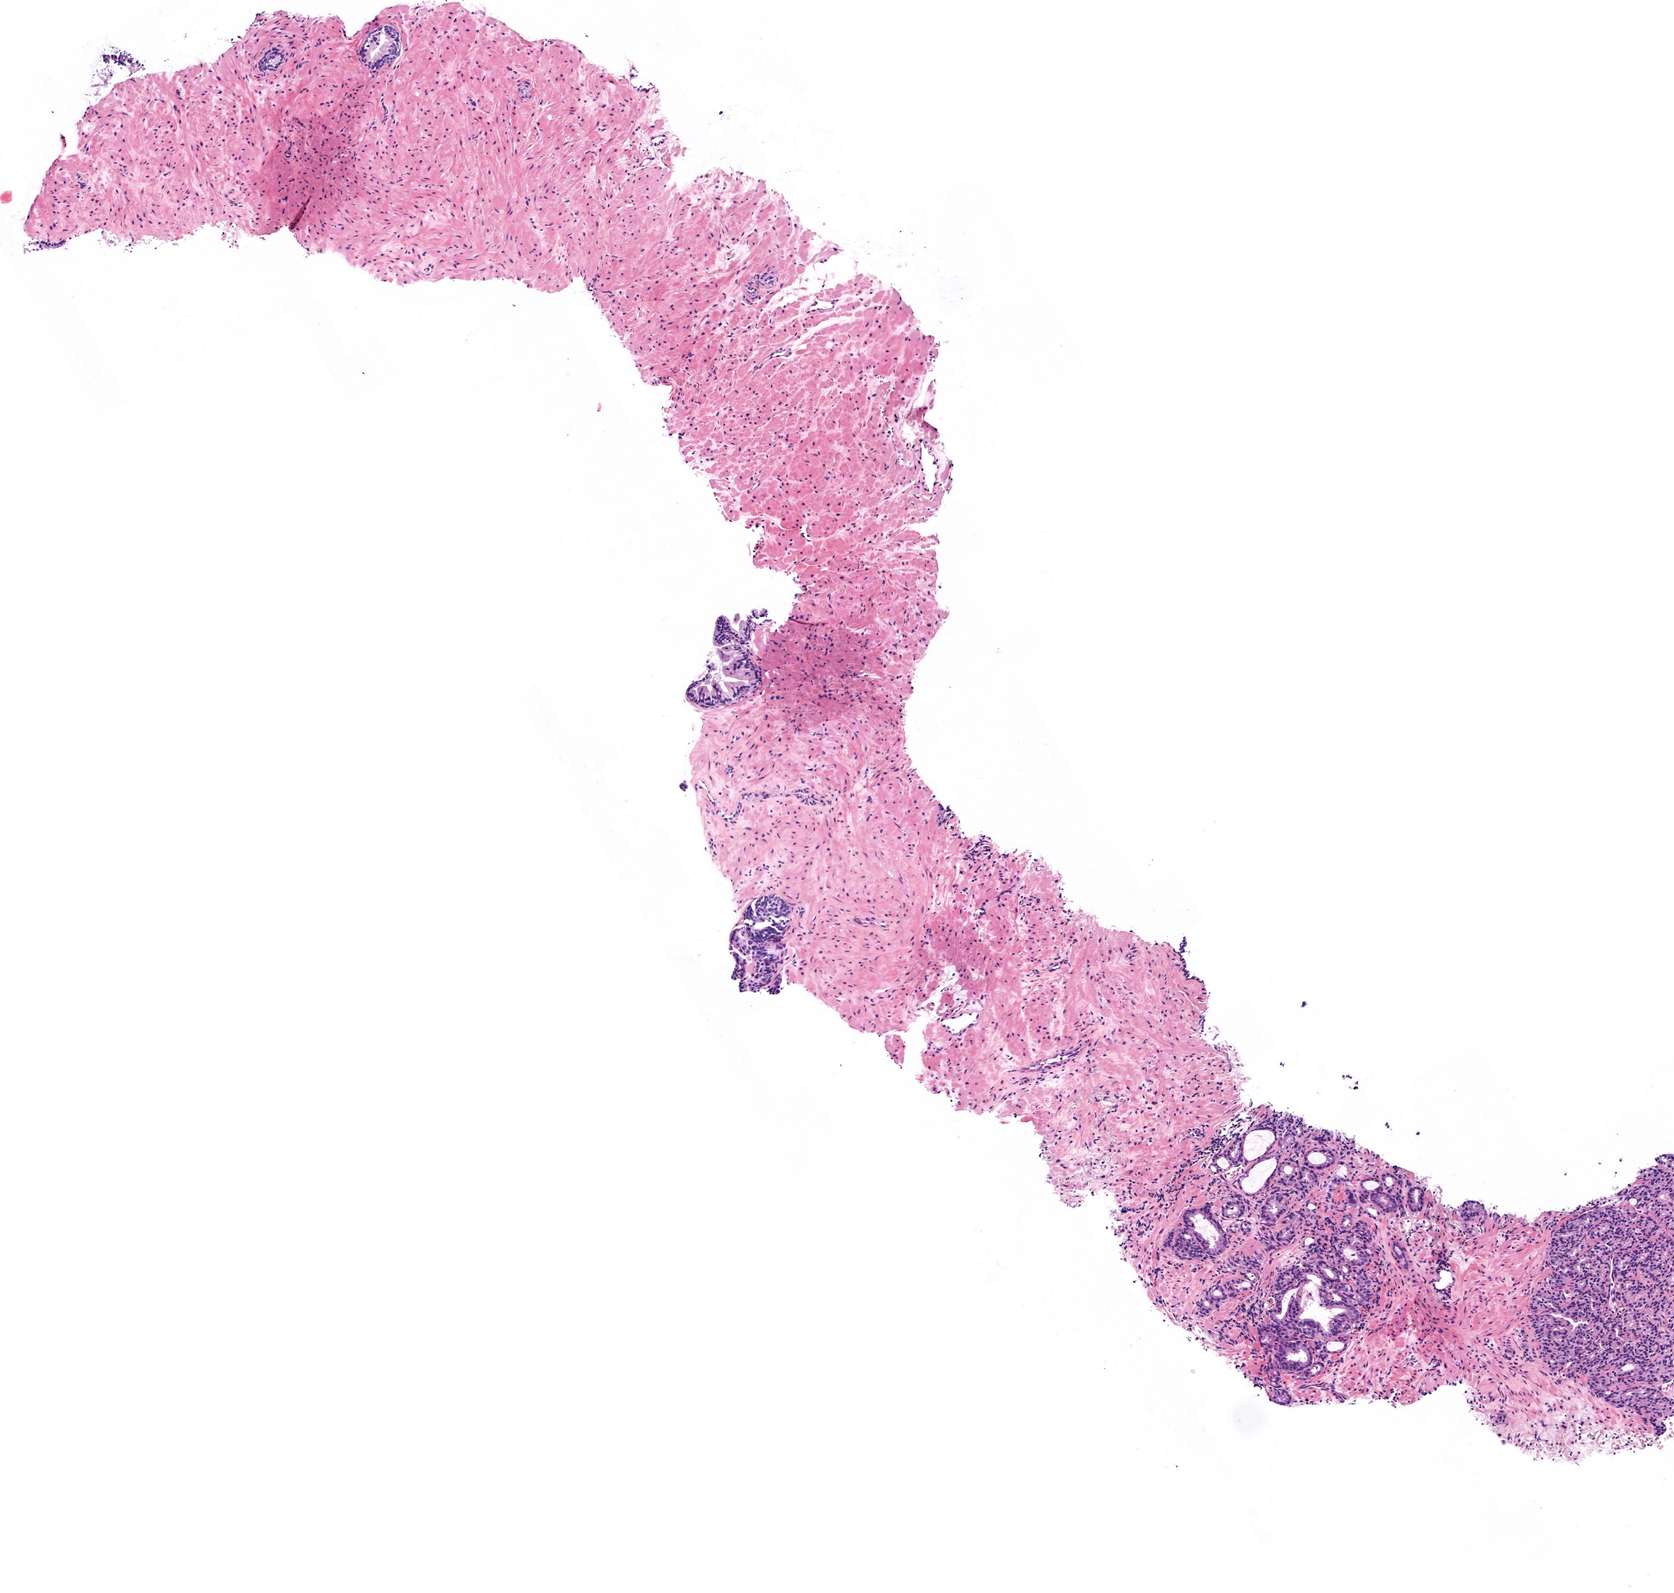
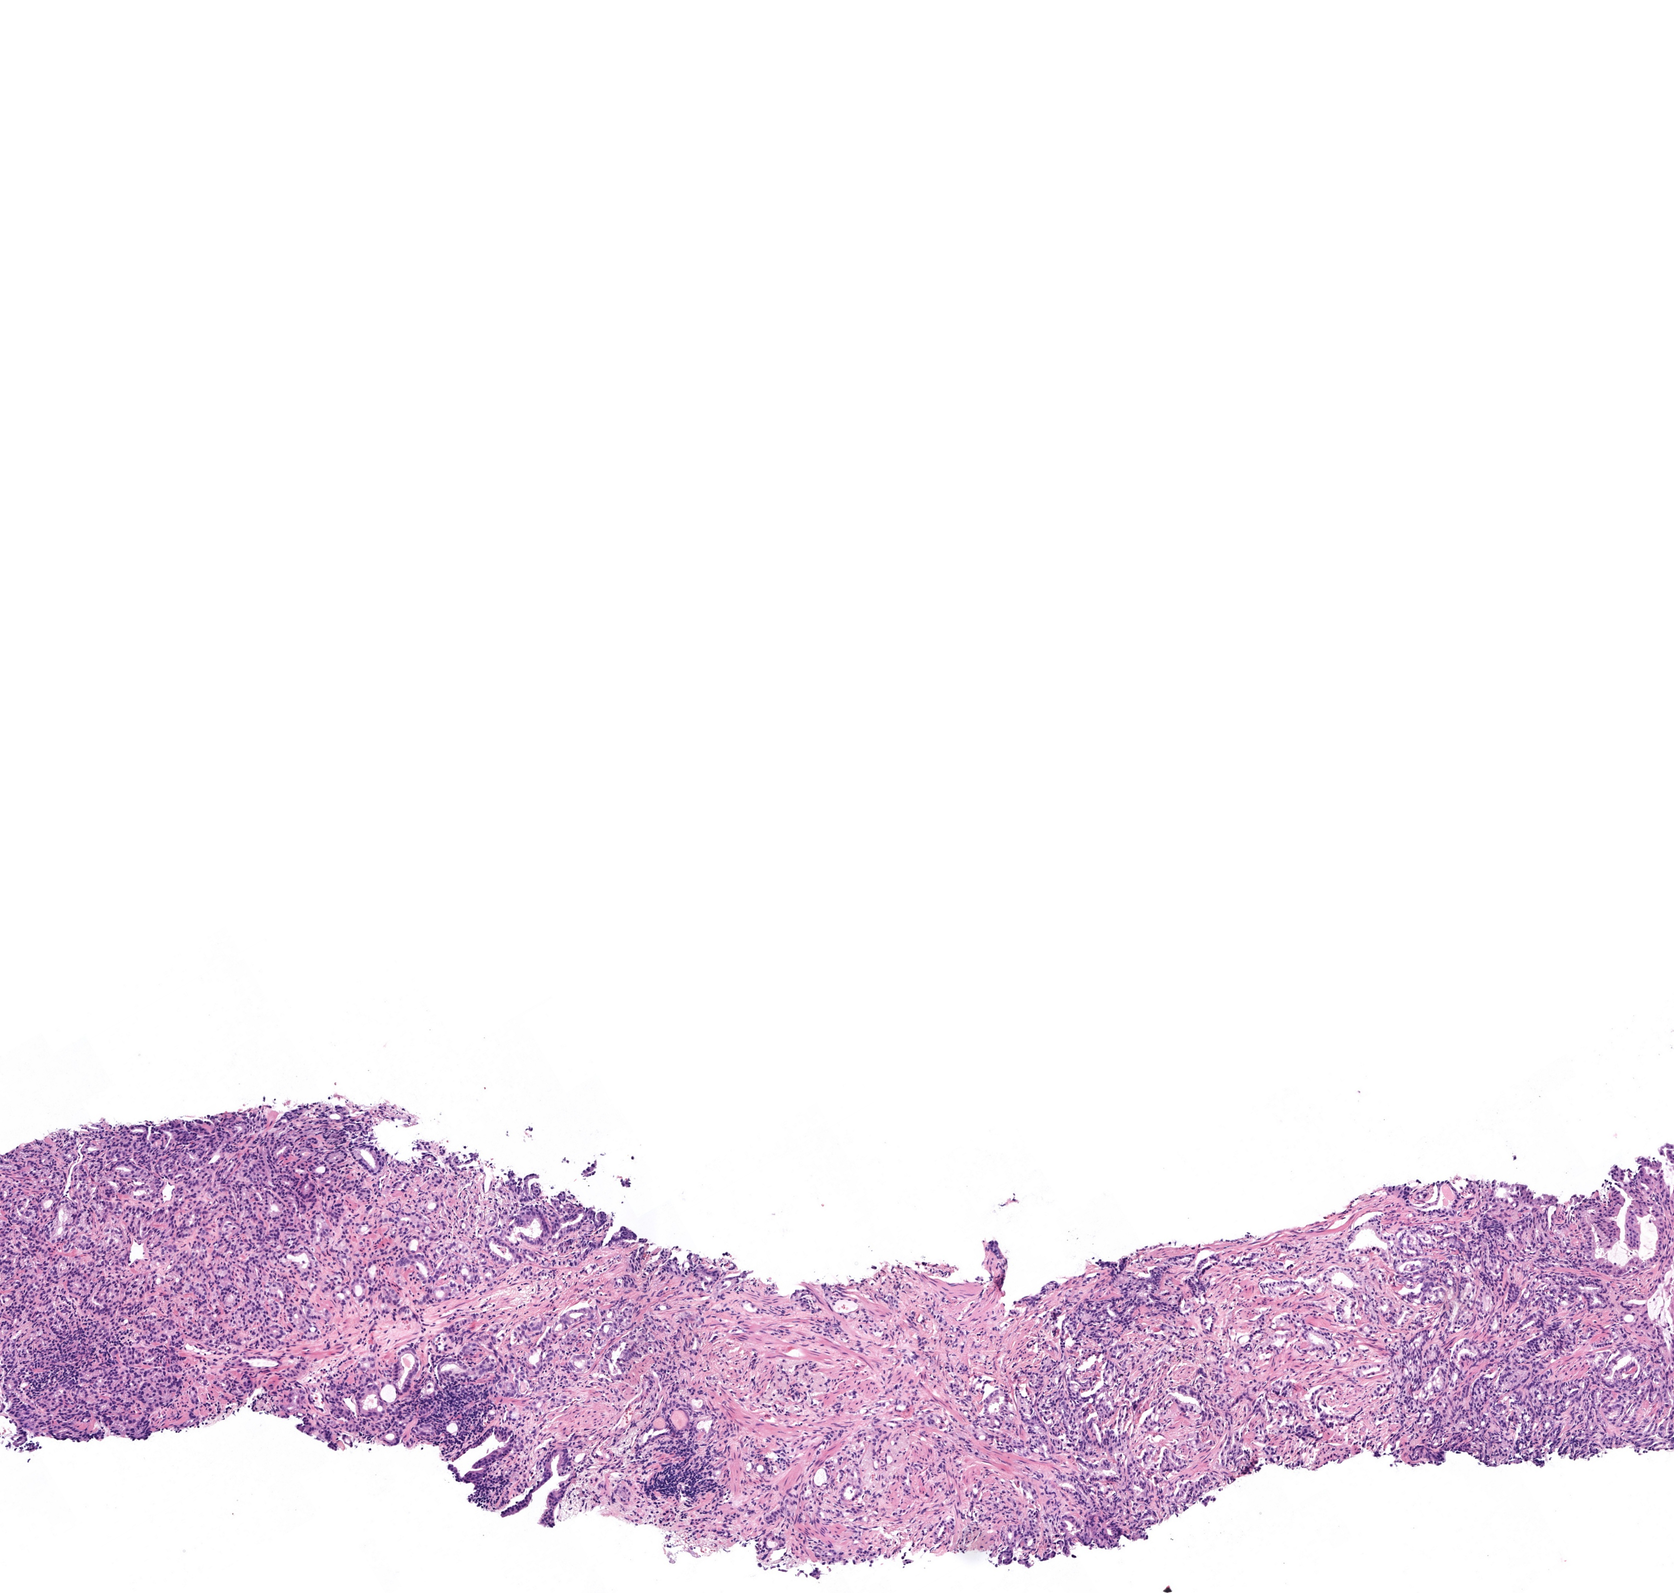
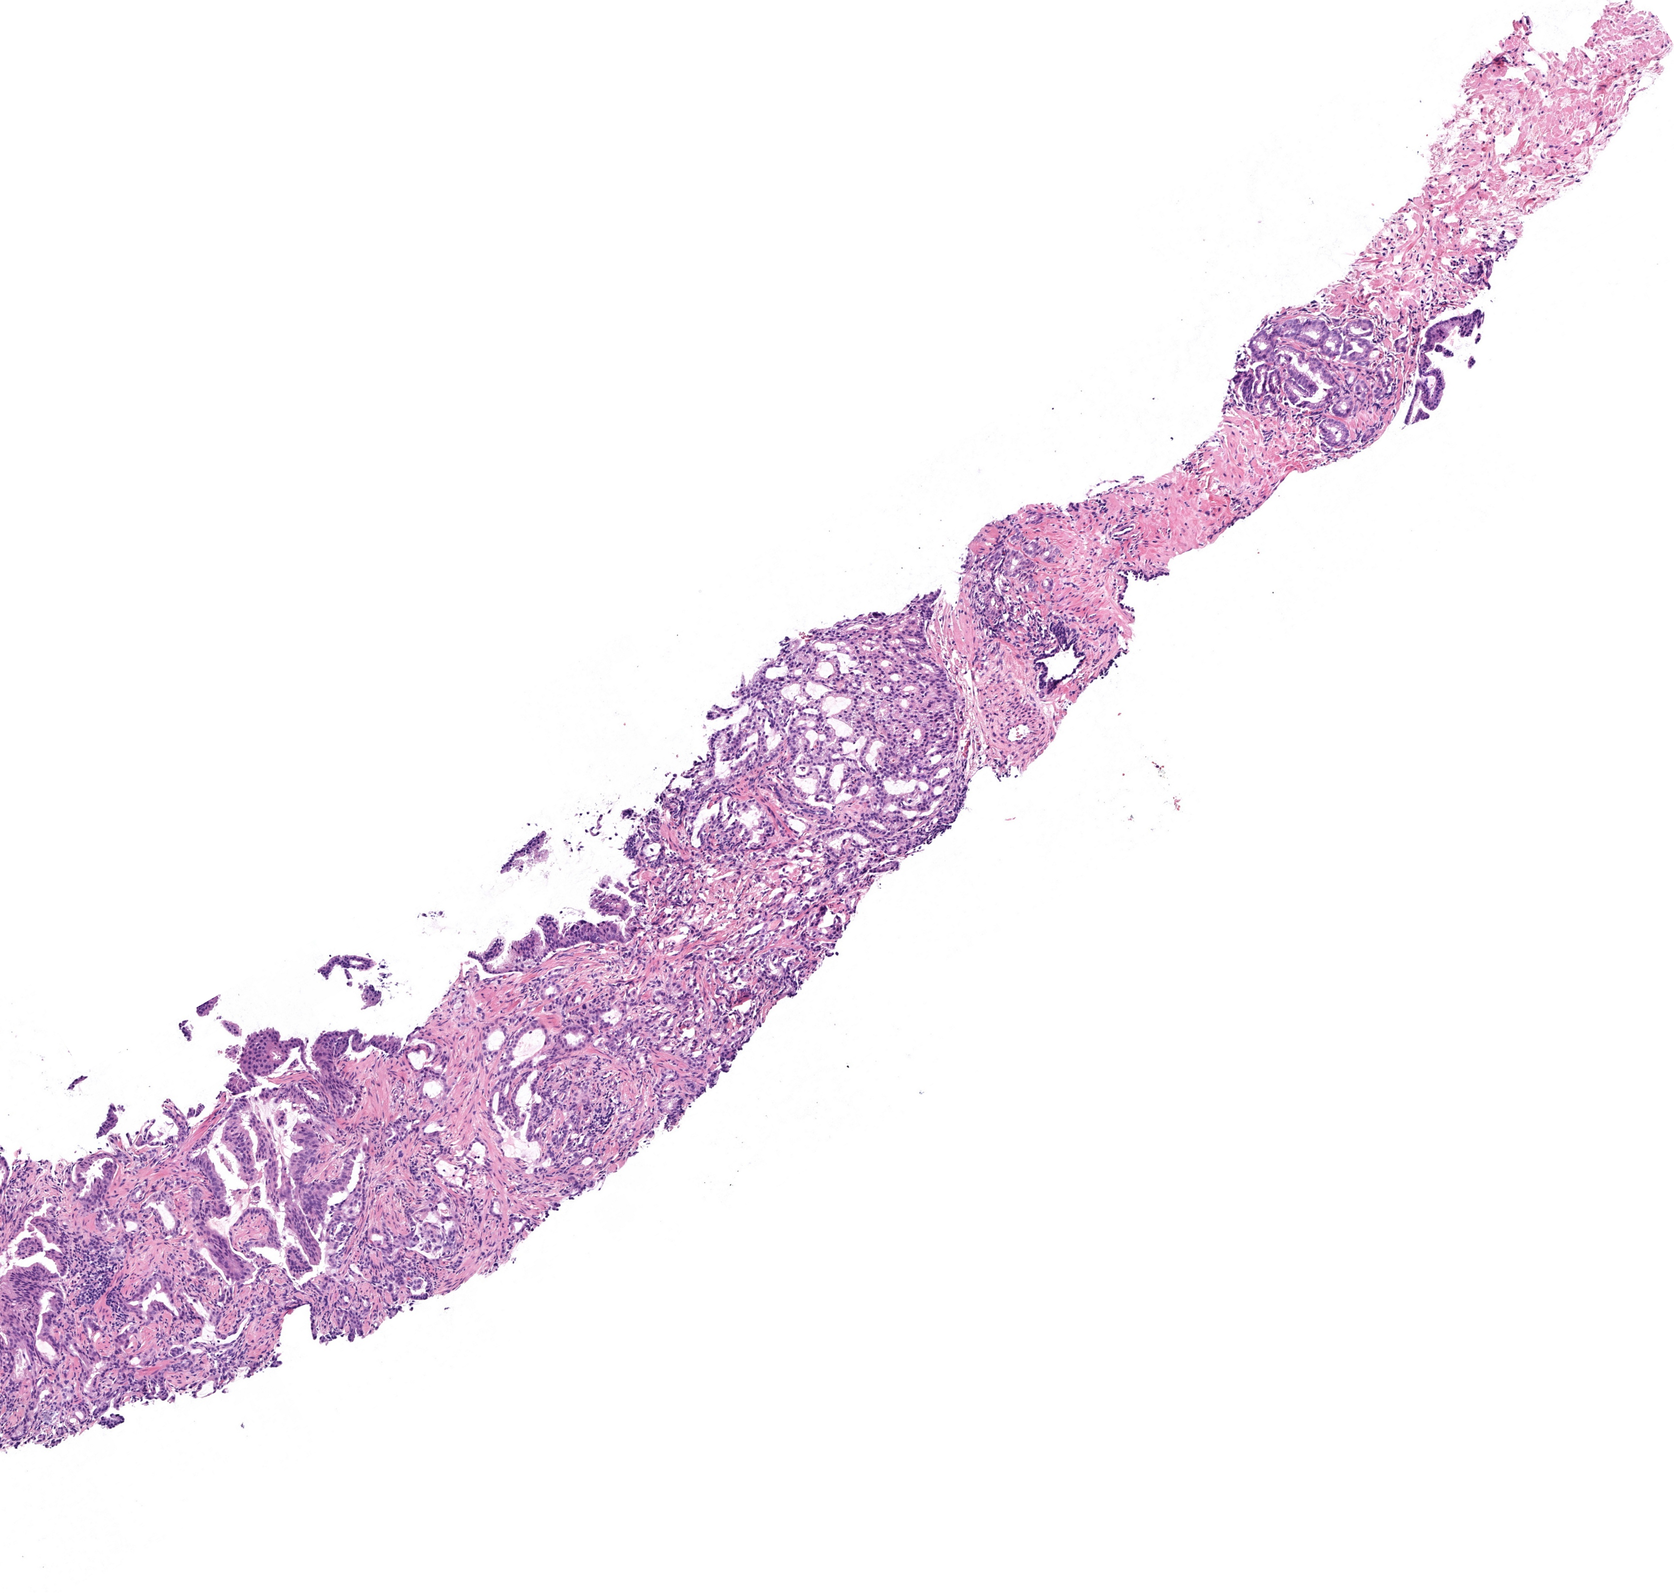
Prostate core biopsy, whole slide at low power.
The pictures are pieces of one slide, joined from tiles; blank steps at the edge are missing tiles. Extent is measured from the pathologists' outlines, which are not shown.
Prostatic adenocarcinoma. The tumor in these pieces is Gleason patterns 4 and 3 and involves about 20% of the tissue.
The biopsy was reported as Gleason score 4+5=9, grade group 5.
Cribriform pattern 4 is present.